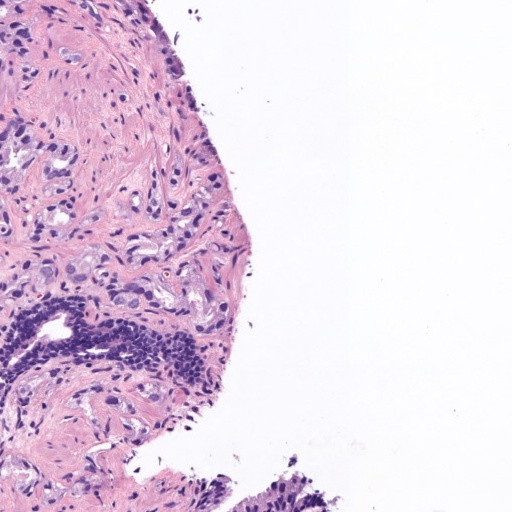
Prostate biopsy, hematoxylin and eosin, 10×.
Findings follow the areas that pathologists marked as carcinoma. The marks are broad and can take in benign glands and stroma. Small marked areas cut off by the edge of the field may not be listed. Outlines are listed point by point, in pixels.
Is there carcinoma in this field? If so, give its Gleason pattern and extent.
Yes: adenocarcinoma, Gleason pattern 4.
Pattern 4 in about 40% of the tissue.
Cribriform pattern: absent.
Pattern 4:
0,454 0,511 59,511 108,485 93,476 44,470 16,444
0,0 0,332 30,298 61,289 102,295 128,314 197,336 226,330 237,303 200,247 225,196 224,169 198,175 185,149 165,167 157,155 111,208 80,218 72,194 81,151 13,111 38,78 81,69 92,57 52,49 24,22 36,0